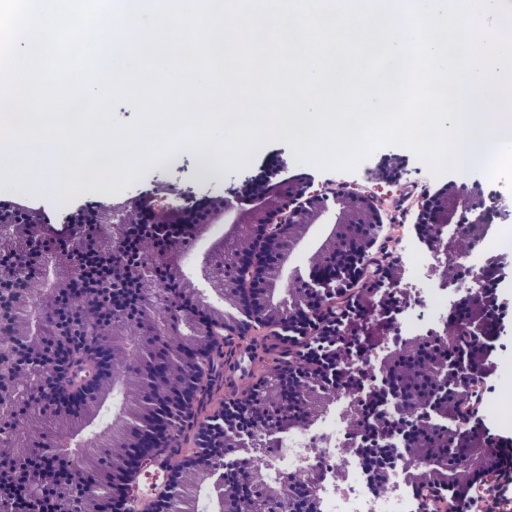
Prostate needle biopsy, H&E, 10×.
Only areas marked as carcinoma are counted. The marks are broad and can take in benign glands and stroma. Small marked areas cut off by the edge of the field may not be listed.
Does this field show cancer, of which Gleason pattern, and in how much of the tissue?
Yes: adenocarcinoma, Gleason pattern 4.
Pattern 4 in about 65% of the tissue.
There is a cribriform component.